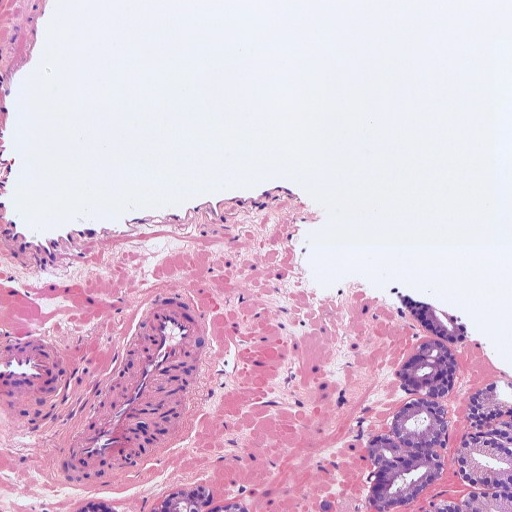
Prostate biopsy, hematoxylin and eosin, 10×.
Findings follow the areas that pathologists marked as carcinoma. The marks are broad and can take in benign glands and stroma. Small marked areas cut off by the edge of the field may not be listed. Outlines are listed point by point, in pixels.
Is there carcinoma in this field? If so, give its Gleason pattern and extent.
Yes: adenocarcinoma, Gleason pattern 3.
Pattern 3 in about 20% of the tissue.
Pattern 3:
145,510 247,511 243,504 234,499 232,500 228,498 223,498 215,503 209,503 208,499 211,495 208,491 208,488 205,488 201,483 196,480 189,480 188,482 184,482 178,485 176,484 171,487 170,486 158,494 154,495 155,496 152,498 151,502 148,504
400,299 379,339 381,433 358,460 362,511 511,511 511,368 463,320